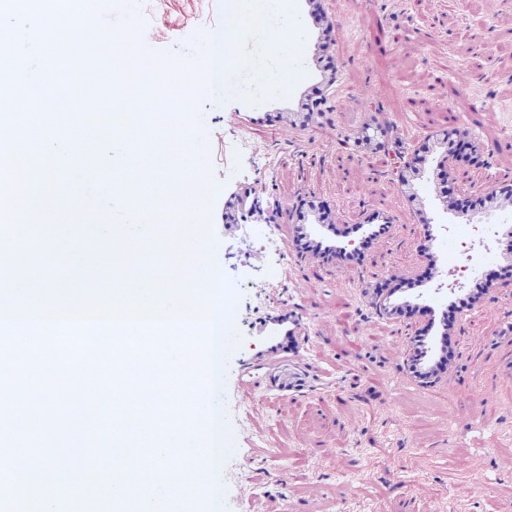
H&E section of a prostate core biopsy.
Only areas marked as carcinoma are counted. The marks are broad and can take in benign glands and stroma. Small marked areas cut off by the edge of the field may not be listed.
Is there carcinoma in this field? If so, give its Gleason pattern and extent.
No carcinoma. Benign prostate.